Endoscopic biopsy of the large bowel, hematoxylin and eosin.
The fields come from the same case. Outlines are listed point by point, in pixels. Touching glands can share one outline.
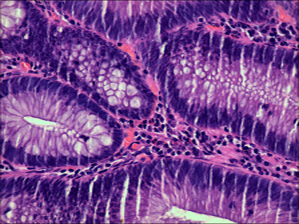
Epithelium in the picture above:
(0, 0) (4, 52) (35, 56) (113, 113) (139, 119) (153, 113) (155, 96) (126, 53) (95, 34) (70, 28) (59, 32) (33, 0)
(0, 82) (0, 159) (40, 167) (84, 165) (121, 146) (123, 132) (115, 119) (67, 85) (33, 76)
(298, 188) (161, 155) (85, 183) (1, 179) (0, 223) (298, 223)
(57, 0) (66, 17) (113, 39) (131, 38) (168, 105) (190, 126) (223, 125) (298, 160) (298, 49) (188, 28) (220, 11) (260, 22) (275, 12) (274, 0)
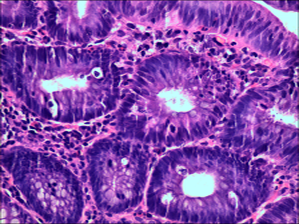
Epithelium in the picture above:
(0, 0) (0, 26) (17, 29) (33, 28) (35, 26) (36, 10) (31, 0)
(0, 44) (0, 84) (29, 110) (48, 119) (73, 122) (105, 114) (114, 106) (119, 77) (125, 71) (116, 65) (122, 54) (119, 48) (97, 51) (28, 47) (16, 41)
(0, 149) (0, 165) (13, 175) (27, 202) (47, 223) (76, 223) (85, 193) (61, 160) (22, 146)
(0, 191) (0, 223) (37, 223) (25, 210) (12, 203)
(46, 0) (45, 27) (60, 41) (94, 41) (116, 18) (135, 13) (156, 21) (170, 9) (190, 26) (239, 31) (259, 56) (280, 63) (281, 76) (241, 97) (225, 116) (220, 139) (285, 158) (290, 166) (298, 162) (298, 0)
(217, 61) (187, 51) (145, 61) (115, 113) (116, 130) (86, 152) (89, 184) (100, 210) (111, 215) (138, 204) (149, 146) (201, 138) (215, 124) (233, 88)
(274, 165) (216, 146) (170, 150) (152, 173) (147, 206) (181, 223) (236, 223) (267, 199)
(298, 192) (275, 202) (258, 219) (257, 223) (298, 223)
Impression: low-grade intraepithelial neoplasia.